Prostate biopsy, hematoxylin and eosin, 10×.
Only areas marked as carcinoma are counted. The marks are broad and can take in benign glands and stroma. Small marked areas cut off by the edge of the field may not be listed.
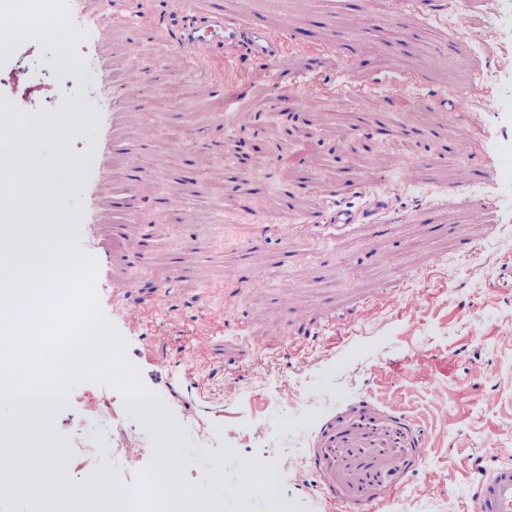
Benign prostatic tissue; no carcinoma.